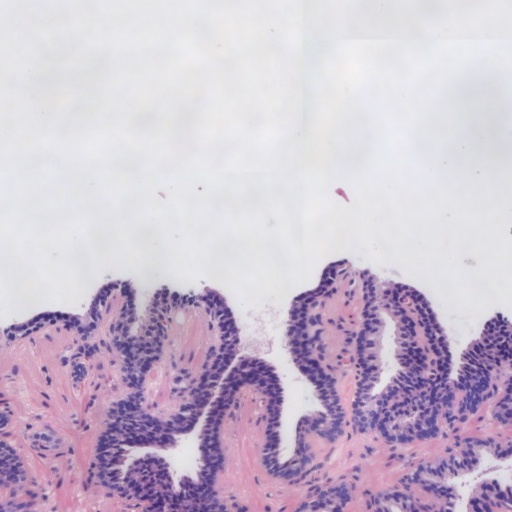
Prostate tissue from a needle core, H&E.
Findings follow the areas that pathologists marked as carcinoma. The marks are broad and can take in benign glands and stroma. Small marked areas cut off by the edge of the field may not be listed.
No carcinoma. Benign prostate.